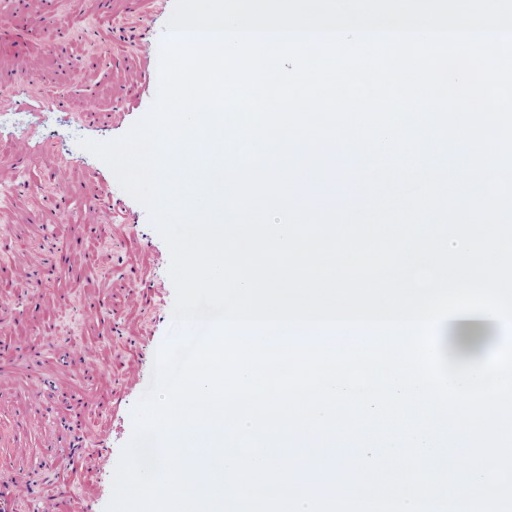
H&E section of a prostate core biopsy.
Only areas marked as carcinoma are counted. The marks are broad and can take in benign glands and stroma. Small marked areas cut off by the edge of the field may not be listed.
Benign prostatic tissue; no carcinoma.